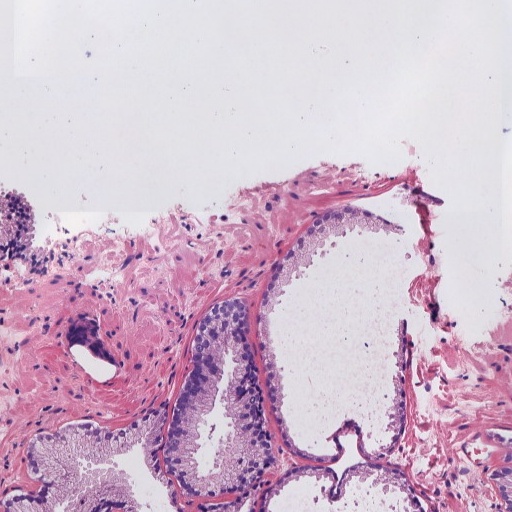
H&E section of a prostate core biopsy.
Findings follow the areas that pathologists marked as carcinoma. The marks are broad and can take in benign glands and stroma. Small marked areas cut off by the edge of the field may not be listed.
Diagnosis: adenocarcinoma of the prostate
Gleason pattern 3: about 40% of the tissue